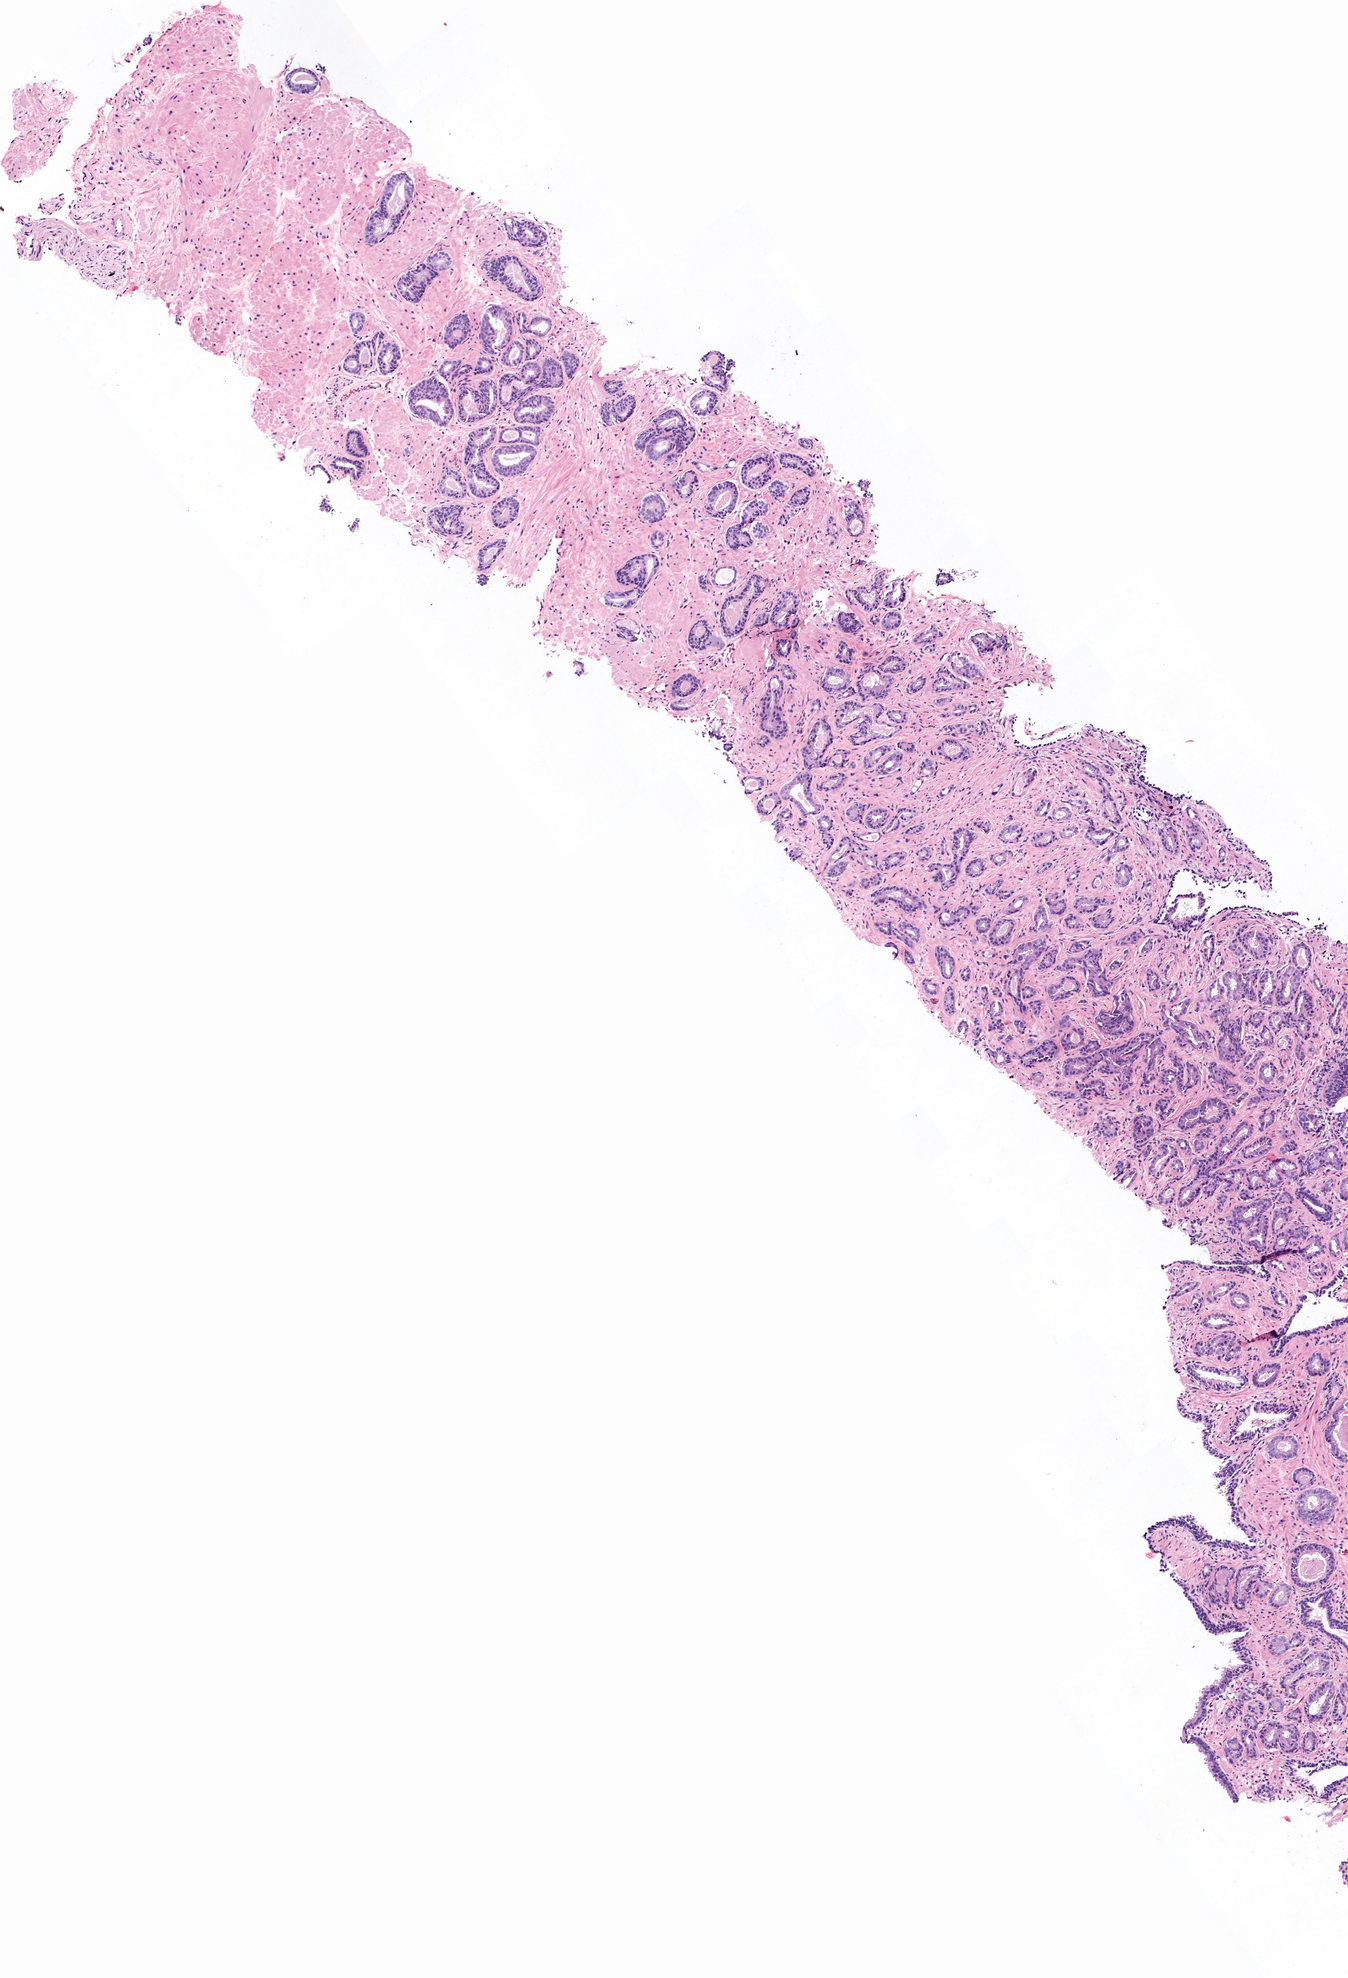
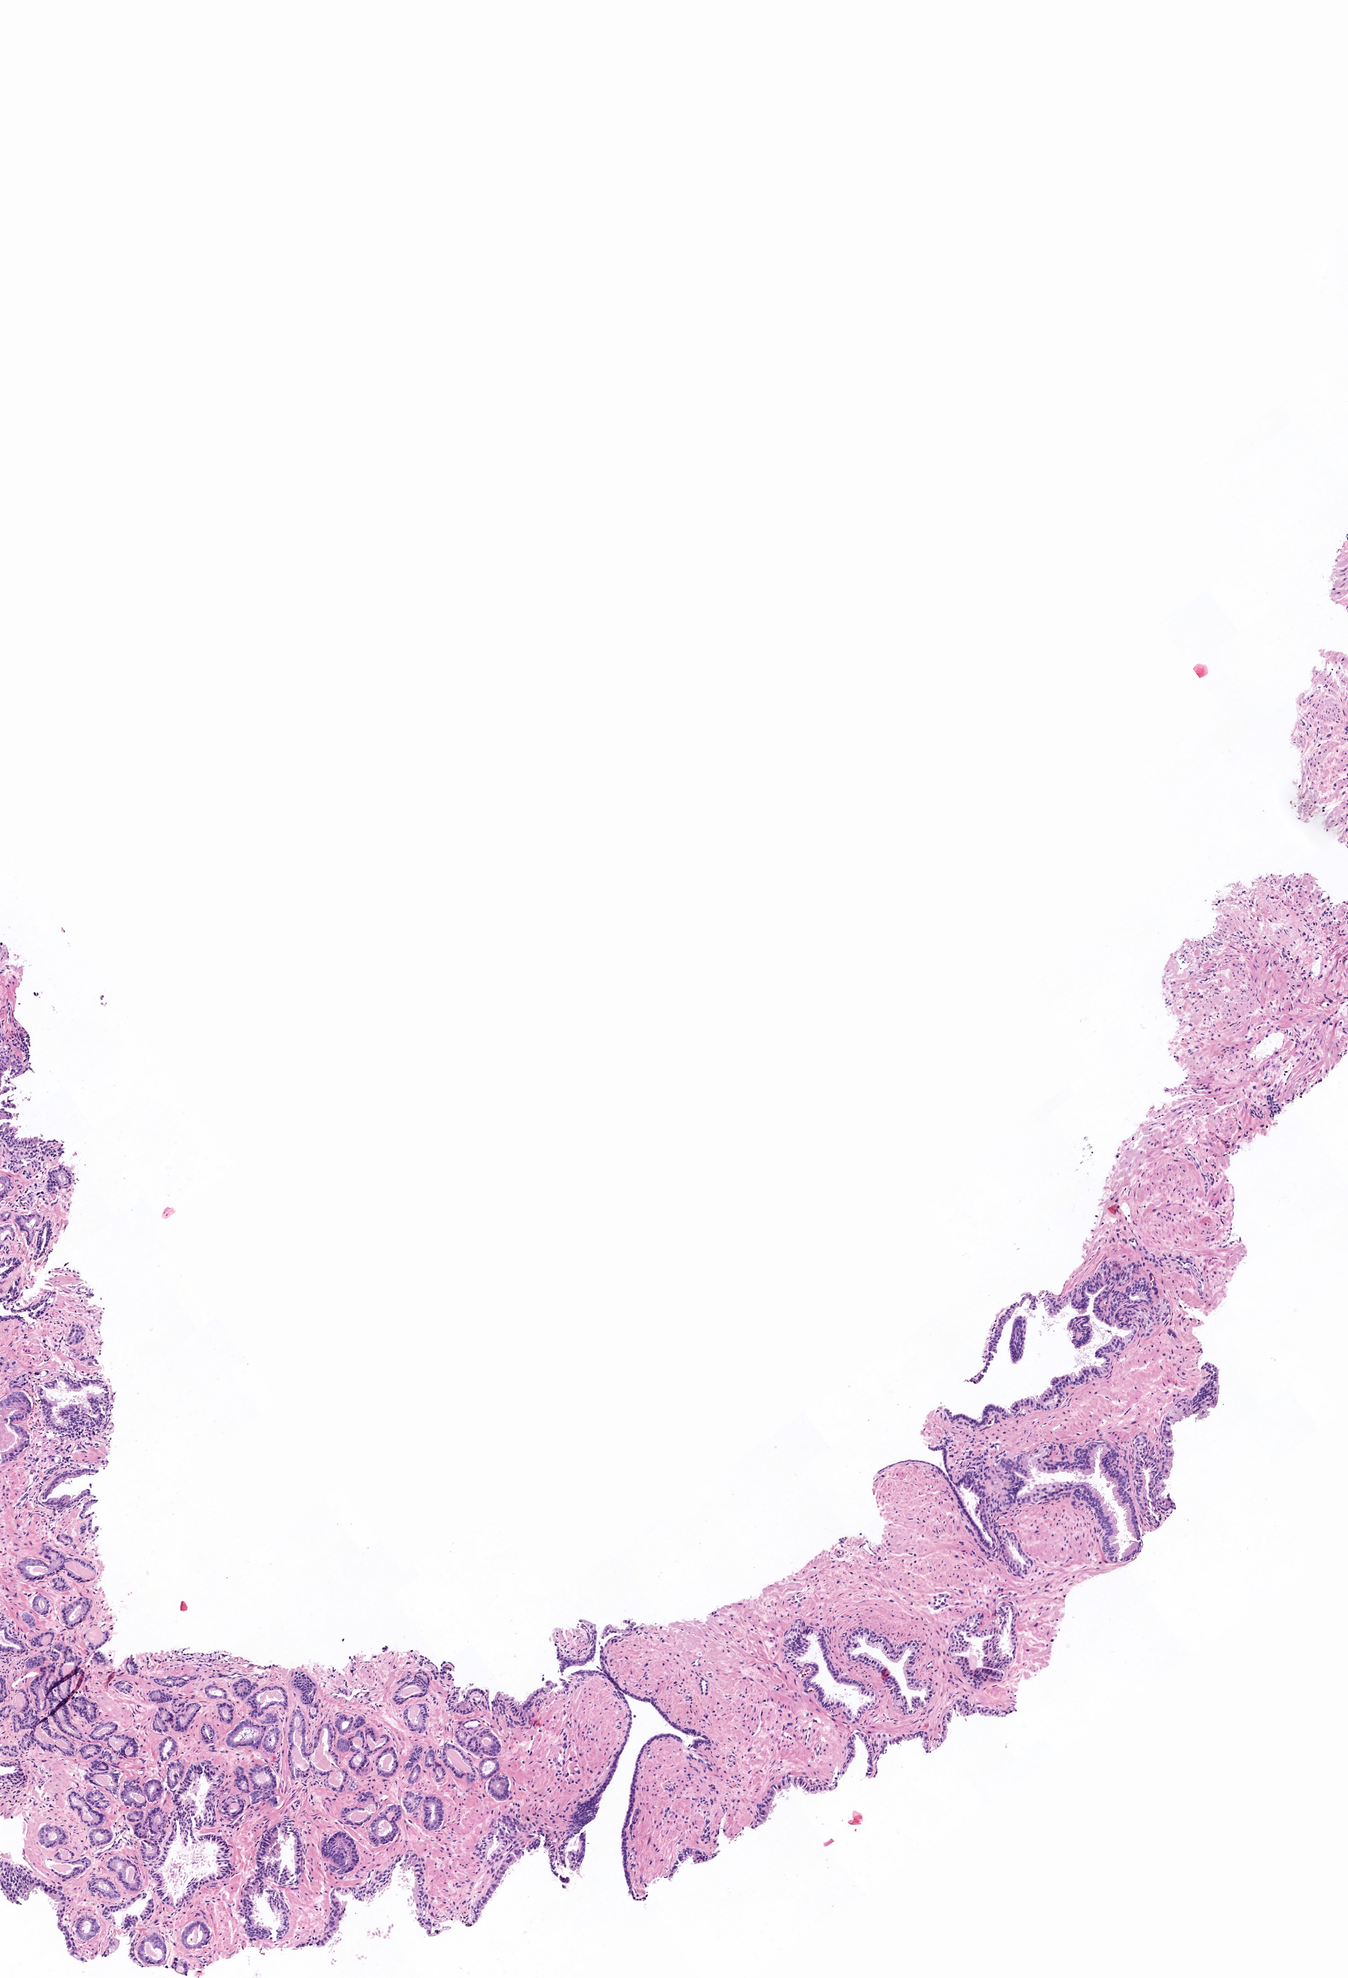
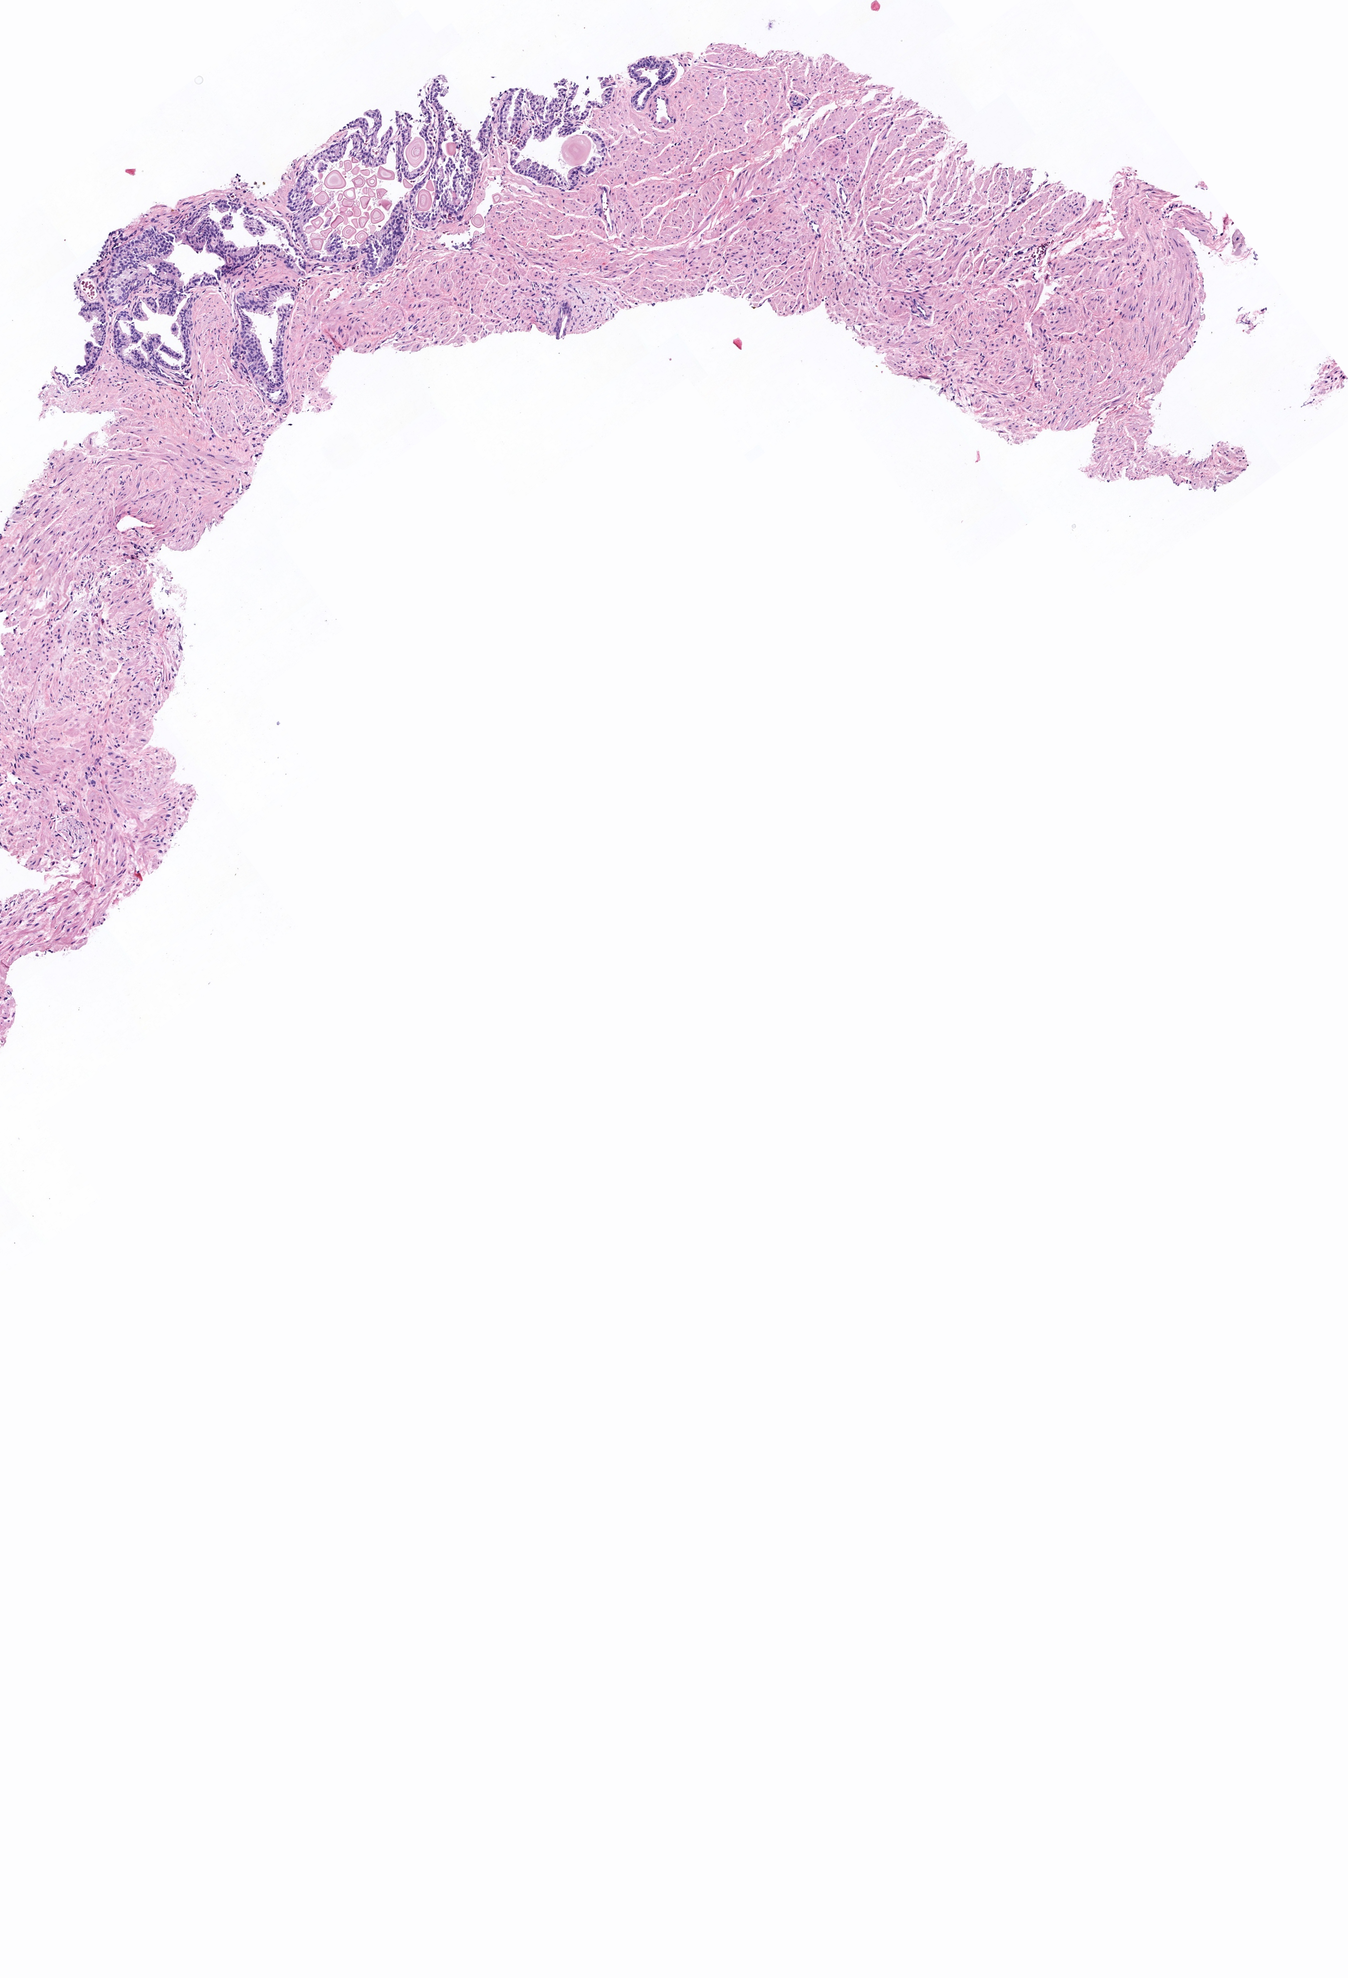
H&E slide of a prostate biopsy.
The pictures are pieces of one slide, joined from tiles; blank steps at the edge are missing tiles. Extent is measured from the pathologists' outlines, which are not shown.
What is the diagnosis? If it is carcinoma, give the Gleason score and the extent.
Prostatic adenocarcinoma, Gleason score 3+4=7, grade group 2.
Carcinoma involves about 10% of the tissue.
Pattern 4 makes up about 15% of the tumor.